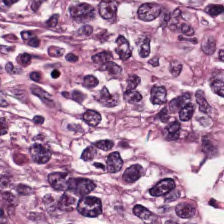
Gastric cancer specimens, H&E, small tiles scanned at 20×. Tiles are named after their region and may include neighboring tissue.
Tissue class: tumor epithelium.
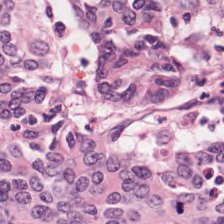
Tissue class: tumor epithelium.
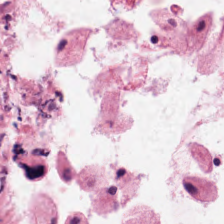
Tissue class: debris.
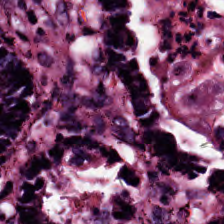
Tissue class: tumor epithelium.